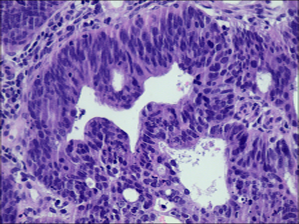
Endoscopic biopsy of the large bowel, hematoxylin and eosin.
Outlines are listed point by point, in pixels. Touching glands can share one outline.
Tumor:
0,48 11,55 22,50 64,0 0,0
11,175 0,176 0,223 14,223 19,198 16,193 17,183
35,81 27,172 76,205 75,223 298,223 298,14 277,47 200,9 143,9 71,41; excluding 161,142 177,148 194,148 202,138 223,139 227,143 228,167 224,181 230,198 220,206 196,207 162,152; excluding 194,77 190,90 176,104 150,102 139,113 139,138 133,152 129,149 126,133 101,117 88,121 83,140 66,139 76,116 75,104 84,85 91,87 102,103 129,108 142,93 143,83 150,76 164,74 175,62 183,71
This is colorectal adenocarcinoma.